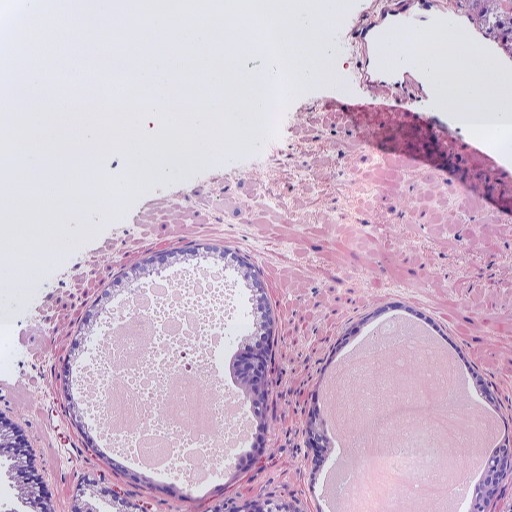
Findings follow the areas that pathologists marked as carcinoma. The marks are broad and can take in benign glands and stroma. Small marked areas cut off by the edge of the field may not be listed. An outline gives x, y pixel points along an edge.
Prostate needle biopsy, H&E, 10×.
Prostatic adenocarcinoma, Gleason pattern 5 in under 5% of the tissue.
Pattern 5:
(462, 0) (472, 6) (479, 20) (482, 22) (489, 22) (490, 16) (492, 16) (494, 22) (492, 40) (500, 49) (511, 56) (511, 0) (497, 0) (498, 3) (490, 15) (487, 0)